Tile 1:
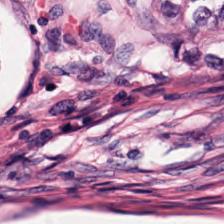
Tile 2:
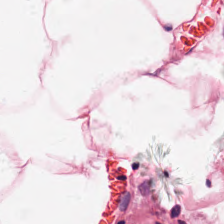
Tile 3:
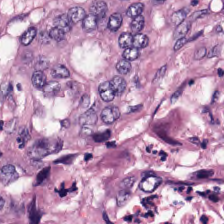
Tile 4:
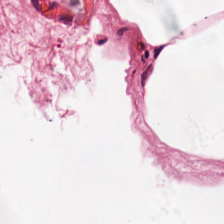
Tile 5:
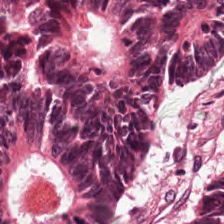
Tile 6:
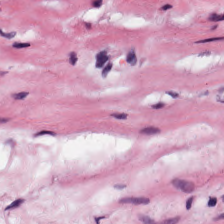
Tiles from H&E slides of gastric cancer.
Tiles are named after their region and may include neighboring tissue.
Tile 1: stroma.
Tile 2: adipose tissue.
Tile 3: tumor epithelium.
Tile 4: adipose tissue.
Tile 5: tumor epithelium.
Tile 6: stroma.